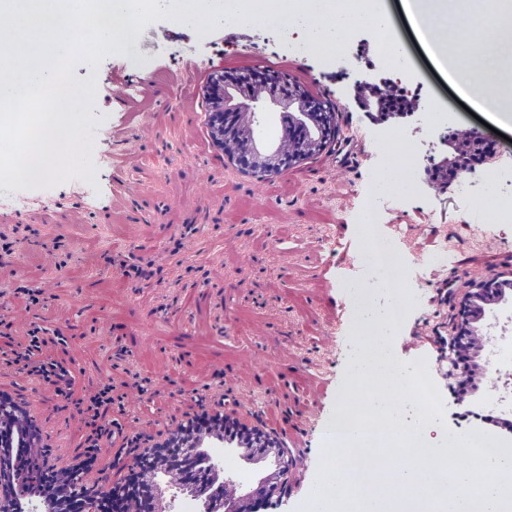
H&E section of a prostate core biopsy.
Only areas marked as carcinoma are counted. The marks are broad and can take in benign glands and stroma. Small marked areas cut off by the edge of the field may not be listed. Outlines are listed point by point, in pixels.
Benign prostatic tissue; no carcinoma.